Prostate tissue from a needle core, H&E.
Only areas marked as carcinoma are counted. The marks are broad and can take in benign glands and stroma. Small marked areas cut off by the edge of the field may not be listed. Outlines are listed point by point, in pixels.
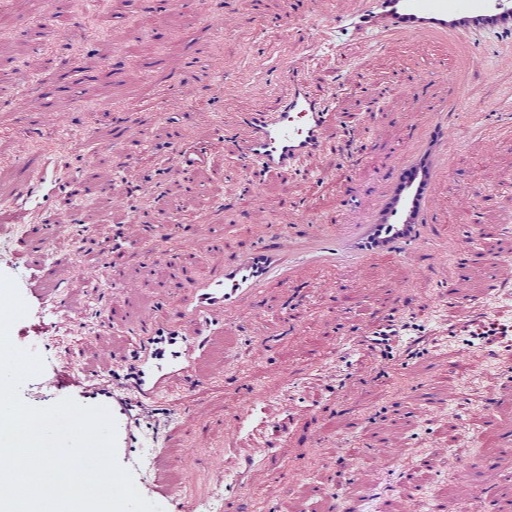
Benign prostatic tissue; no carcinoma.